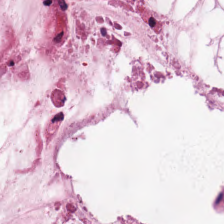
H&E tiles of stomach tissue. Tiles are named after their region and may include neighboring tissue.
Mucus.